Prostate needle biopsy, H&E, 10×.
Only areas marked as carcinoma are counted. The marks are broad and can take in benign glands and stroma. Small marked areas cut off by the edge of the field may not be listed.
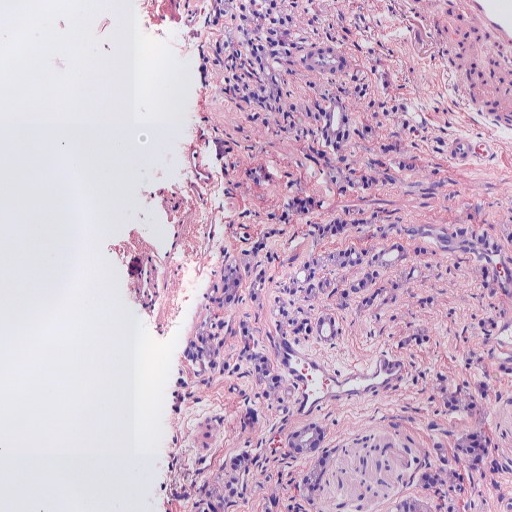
Diagnosis: adenocarcinoma
Gleason pattern 5: about 70% of the tissue